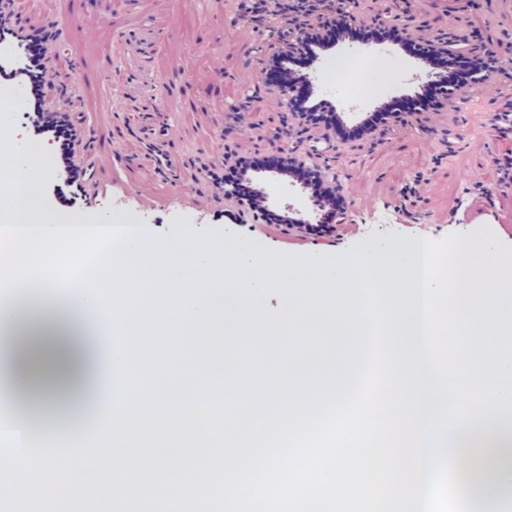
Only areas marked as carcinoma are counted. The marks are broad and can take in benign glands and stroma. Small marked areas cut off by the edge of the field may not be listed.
Prostate biopsy, hematoxylin and eosin, 10×.
No carcinoma. Benign prostate.